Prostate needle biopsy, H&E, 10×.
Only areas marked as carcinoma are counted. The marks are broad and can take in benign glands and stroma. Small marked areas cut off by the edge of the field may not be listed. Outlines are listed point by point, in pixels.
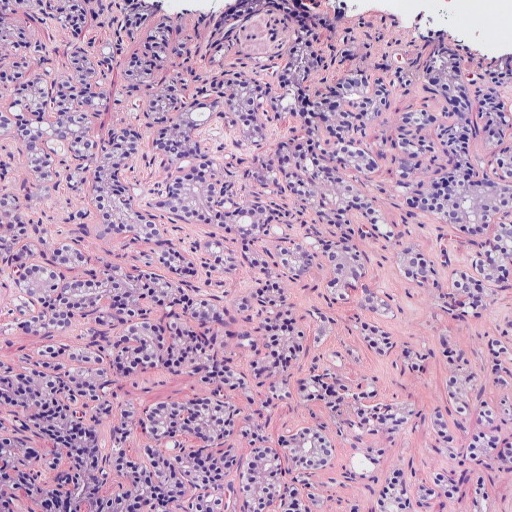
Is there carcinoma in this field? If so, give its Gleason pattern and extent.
Yes: adenocarcinoma, Gleason pattern 4.
Pattern 4 in nearly all of the tissue.
Pattern 4:
0,0 0,511 511,511 511,91 371,41